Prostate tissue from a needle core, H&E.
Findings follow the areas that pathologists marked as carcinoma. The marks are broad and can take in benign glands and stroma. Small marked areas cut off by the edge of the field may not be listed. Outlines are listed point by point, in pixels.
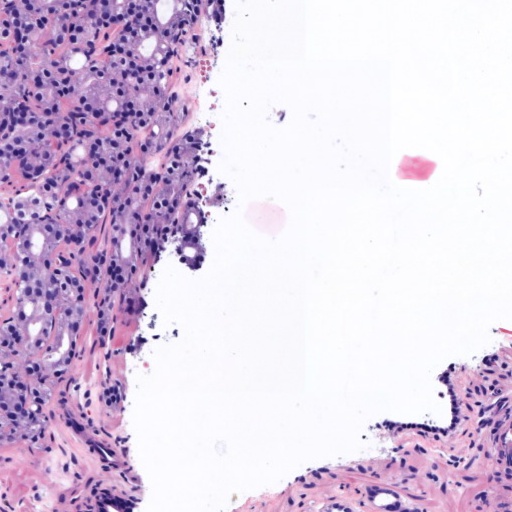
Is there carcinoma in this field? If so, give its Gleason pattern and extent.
Yes: adenocarcinoma, Gleason pattern 4.
Pattern 4 in about 60% of the tissue.
Pattern 4:
(198, 0) (0, 0) (2, 457) (52, 449) (76, 366) (107, 372) (191, 170)